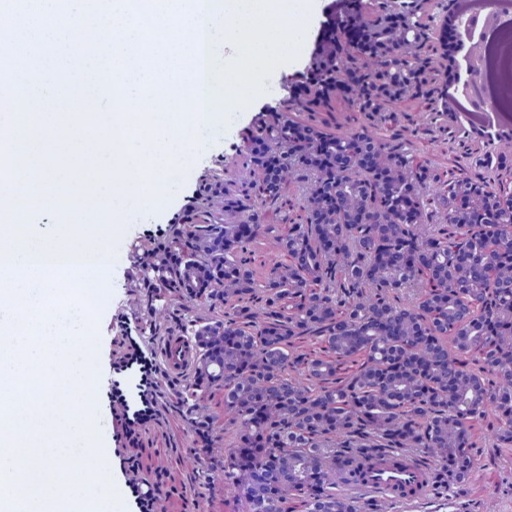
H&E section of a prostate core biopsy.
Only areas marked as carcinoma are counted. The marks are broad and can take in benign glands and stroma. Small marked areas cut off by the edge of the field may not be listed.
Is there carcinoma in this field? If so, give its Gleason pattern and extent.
Yes: adenocarcinoma, Gleason pattern 4.
Pattern 4 in about 70% of the tissue.
Cribriform pattern: absent.